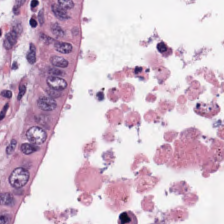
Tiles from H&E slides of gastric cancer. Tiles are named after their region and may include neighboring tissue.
Tissue class: debris.
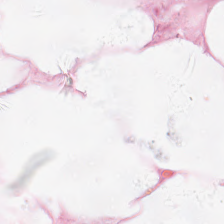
Tissue class: adipose tissue.